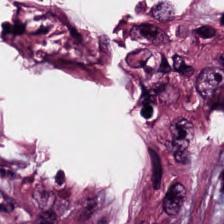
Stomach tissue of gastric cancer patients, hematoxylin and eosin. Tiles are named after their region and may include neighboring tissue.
Tissue class: tumor epithelium.
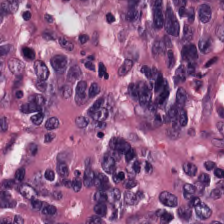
Tissue class: tumor epithelium.
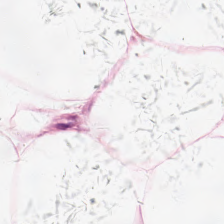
Tissue class: adipose tissue.
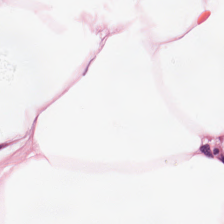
Tissue class: adipose tissue.
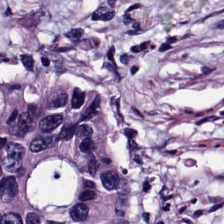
Tissue class: tumor epithelium.
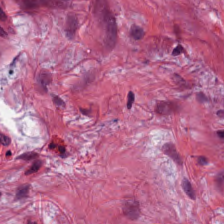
Tissue class: stroma.